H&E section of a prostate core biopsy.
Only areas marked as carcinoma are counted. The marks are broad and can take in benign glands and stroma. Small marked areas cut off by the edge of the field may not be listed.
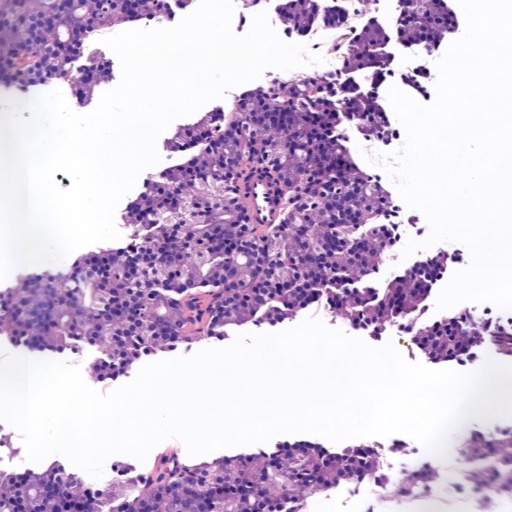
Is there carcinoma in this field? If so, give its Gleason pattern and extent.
Yes: prostatic adenocarcinoma, Gleason pattern 4.
Pattern 4 in about 10% of the tissue.
Cribriform pattern: absent.